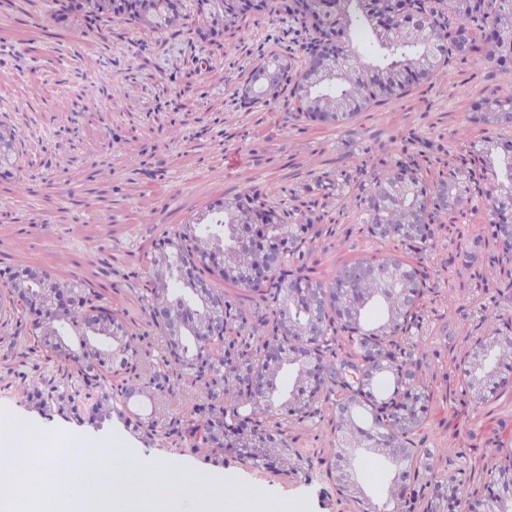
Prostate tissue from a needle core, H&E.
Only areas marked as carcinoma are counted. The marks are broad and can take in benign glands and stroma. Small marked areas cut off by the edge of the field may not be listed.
Adenocarcinoma of the prostate, Gleason pattern 4 in about 75% of the tissue.
No cribriform glands.